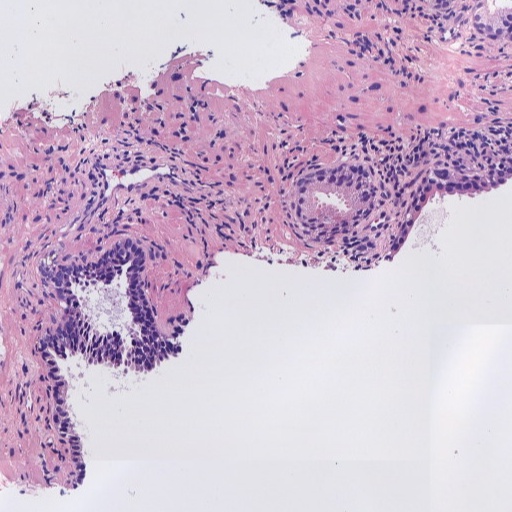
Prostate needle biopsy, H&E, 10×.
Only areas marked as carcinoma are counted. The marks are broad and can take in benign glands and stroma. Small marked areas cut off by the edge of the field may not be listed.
No carcinoma. Benign prostate.